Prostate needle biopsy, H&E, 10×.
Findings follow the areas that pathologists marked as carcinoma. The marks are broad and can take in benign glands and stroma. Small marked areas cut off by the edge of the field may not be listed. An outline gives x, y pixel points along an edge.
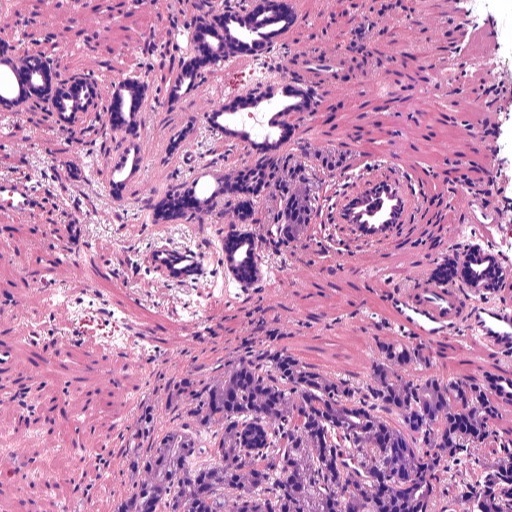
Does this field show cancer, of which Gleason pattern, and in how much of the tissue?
Yes: adenocarcinoma, Gleason pattern 4.
Pattern 4 in about 25% of the tissue.
Pattern 4:
80,511 511,511 511,368 464,338 361,362 210,342 131,391 118,469